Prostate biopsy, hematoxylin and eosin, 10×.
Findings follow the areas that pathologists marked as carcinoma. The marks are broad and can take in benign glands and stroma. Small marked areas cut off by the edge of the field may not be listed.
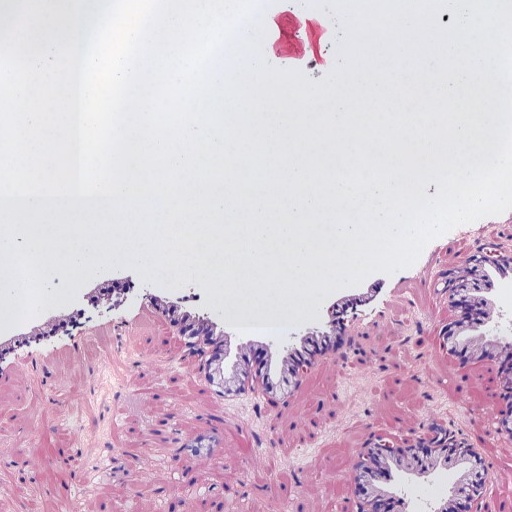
No carcinoma. Benign prostate.